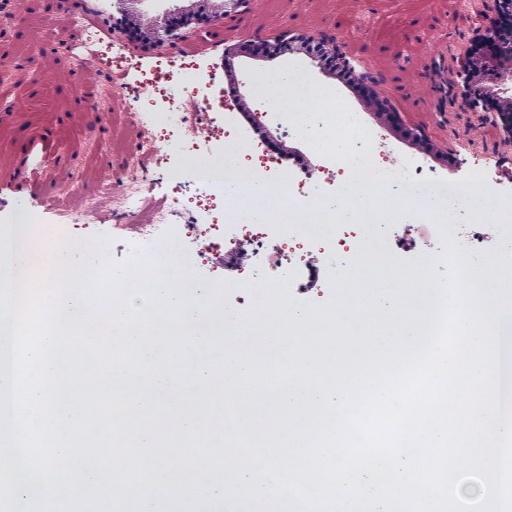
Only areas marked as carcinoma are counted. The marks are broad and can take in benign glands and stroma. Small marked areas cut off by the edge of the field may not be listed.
Prostate biopsy, hematoxylin and eosin, 10×.
Benign prostatic tissue; no carcinoma.